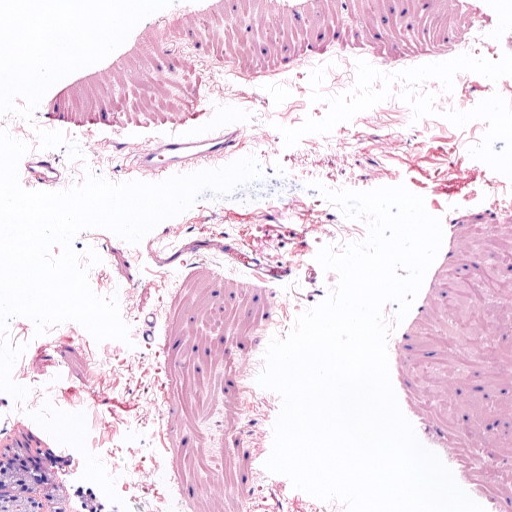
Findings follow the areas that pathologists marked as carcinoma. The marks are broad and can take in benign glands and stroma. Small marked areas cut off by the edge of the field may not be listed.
H&E section of a prostate core biopsy.
Adenocarcinoma, Gleason pattern 4 in under 5% of the tissue.